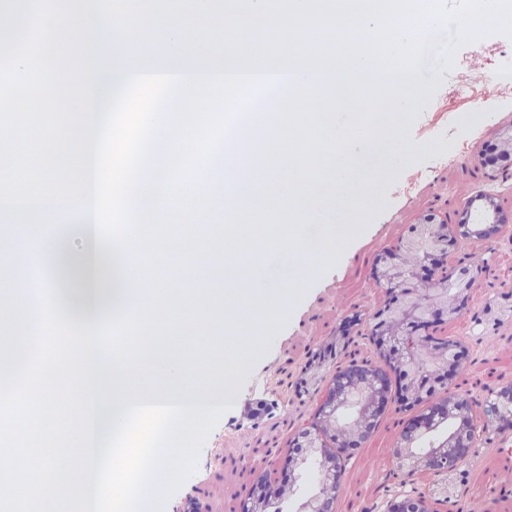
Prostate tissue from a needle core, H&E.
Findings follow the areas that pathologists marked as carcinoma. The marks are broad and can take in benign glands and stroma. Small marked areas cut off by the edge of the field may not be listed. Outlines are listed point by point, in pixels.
Diagnosis: adenocarcinoma of the prostate
Gleason pattern 3: about 80% of the tissue
Pattern 3:
(511, 123) (376, 251) (363, 293) (296, 364) (265, 470) (217, 511) (457, 511) (511, 449)